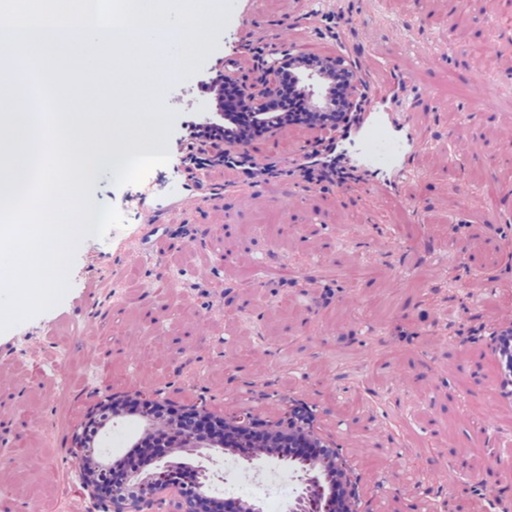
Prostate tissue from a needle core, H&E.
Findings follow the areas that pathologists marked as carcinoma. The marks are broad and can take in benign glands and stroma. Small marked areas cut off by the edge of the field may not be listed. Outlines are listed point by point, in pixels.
Benign prostatic tissue; no carcinoma.